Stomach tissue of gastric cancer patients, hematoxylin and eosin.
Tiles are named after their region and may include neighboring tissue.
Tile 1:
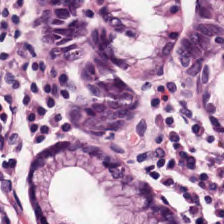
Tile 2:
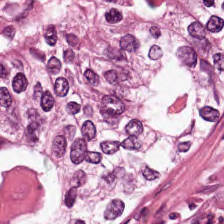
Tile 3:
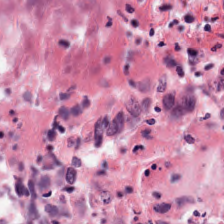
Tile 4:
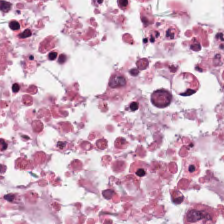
Tile 1: normal gastric mucosa.
Tile 2: tumor epithelium.
Tile 3: debris.
Tile 4: debris.